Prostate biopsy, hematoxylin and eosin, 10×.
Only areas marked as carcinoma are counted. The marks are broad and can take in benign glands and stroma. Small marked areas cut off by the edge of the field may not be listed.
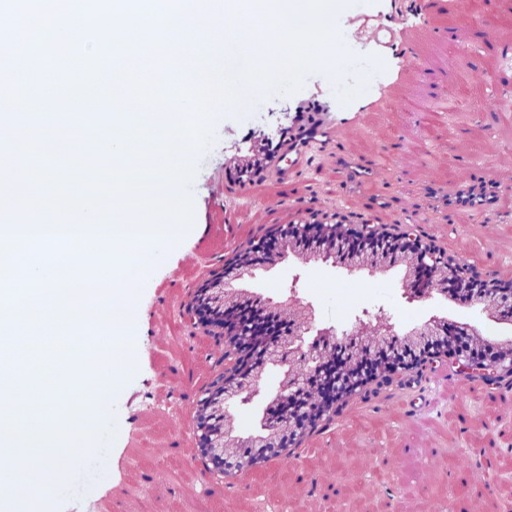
Benign prostatic tissue; no carcinoma.